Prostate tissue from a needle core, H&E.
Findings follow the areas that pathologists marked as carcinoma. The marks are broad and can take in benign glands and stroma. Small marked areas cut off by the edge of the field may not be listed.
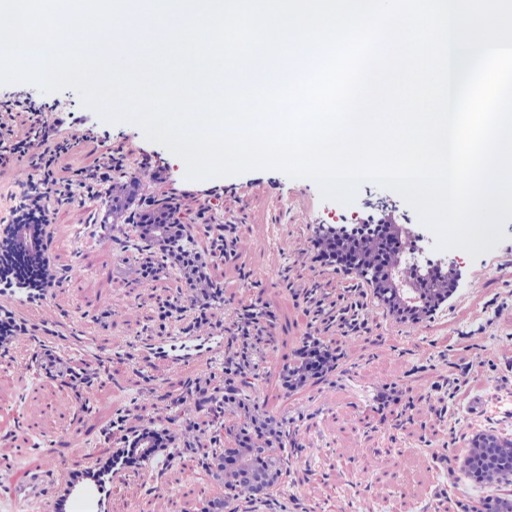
Adenocarcinoma of the prostate, Gleason pattern 4 in about 25% of the tissue.
Cribriform pattern: absent.